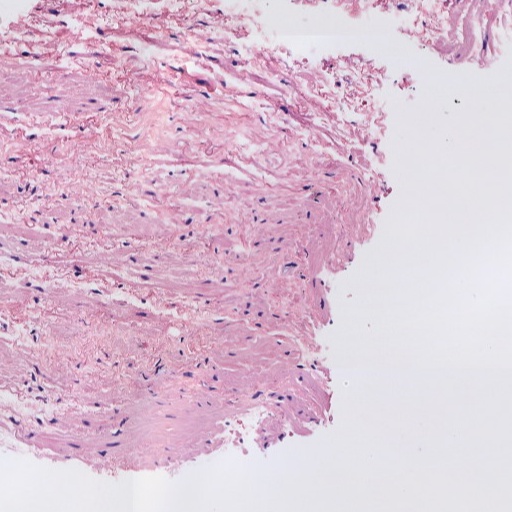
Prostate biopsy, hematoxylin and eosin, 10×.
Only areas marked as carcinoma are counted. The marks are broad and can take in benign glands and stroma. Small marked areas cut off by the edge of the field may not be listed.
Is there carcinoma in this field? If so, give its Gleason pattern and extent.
No carcinoma. Benign prostate.